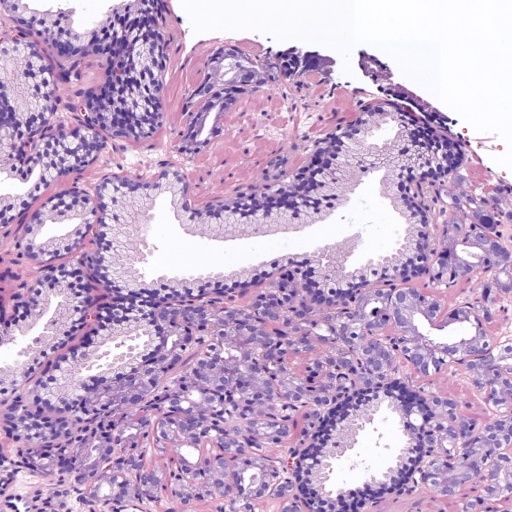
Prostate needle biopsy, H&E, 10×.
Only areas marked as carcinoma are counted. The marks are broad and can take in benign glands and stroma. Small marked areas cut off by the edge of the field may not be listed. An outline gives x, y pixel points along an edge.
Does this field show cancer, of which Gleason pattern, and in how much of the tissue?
Yes: adenocarcinoma of the prostate, Gleason pattern 4.
Pattern 4 in about 35% of the tissue.
Cribriform pattern: absent.
Pattern 4:
(511, 188) (479, 170) (436, 182) (434, 251) (411, 284) (316, 309) (285, 275) (226, 313) (188, 307) (134, 380) (90, 404) (20, 511) (304, 511) (292, 468) (323, 412) (363, 382) (421, 393) (451, 370) (465, 393) (428, 391) (435, 422) (404, 511) (508, 506) (511, 339) (469, 358) (511, 308)